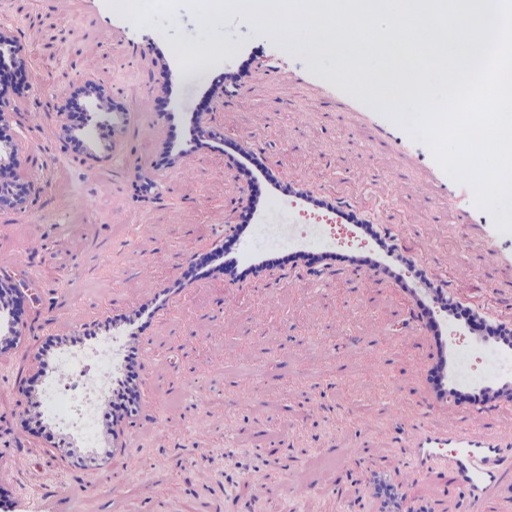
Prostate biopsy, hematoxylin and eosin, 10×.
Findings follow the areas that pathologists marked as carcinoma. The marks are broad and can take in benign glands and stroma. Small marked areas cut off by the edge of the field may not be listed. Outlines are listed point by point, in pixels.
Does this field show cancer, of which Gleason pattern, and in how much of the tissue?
Benign prostatic tissue; no carcinoma.